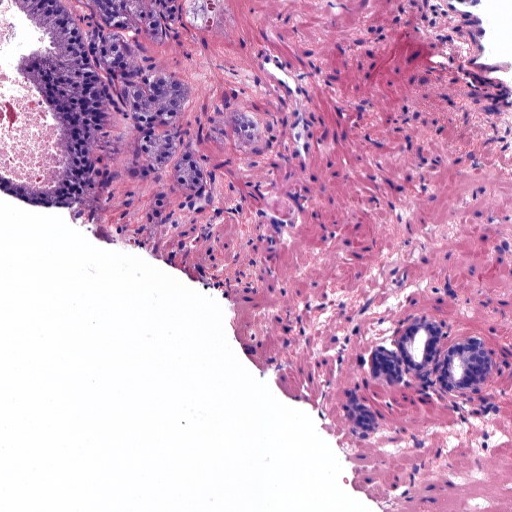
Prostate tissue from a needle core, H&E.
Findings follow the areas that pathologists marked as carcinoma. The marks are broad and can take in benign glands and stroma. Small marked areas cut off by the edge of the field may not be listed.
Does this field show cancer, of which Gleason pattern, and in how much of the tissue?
Yes: adenocarcinoma, Gleason pattern 4.
Pattern 4 in about 10% of the tissue.